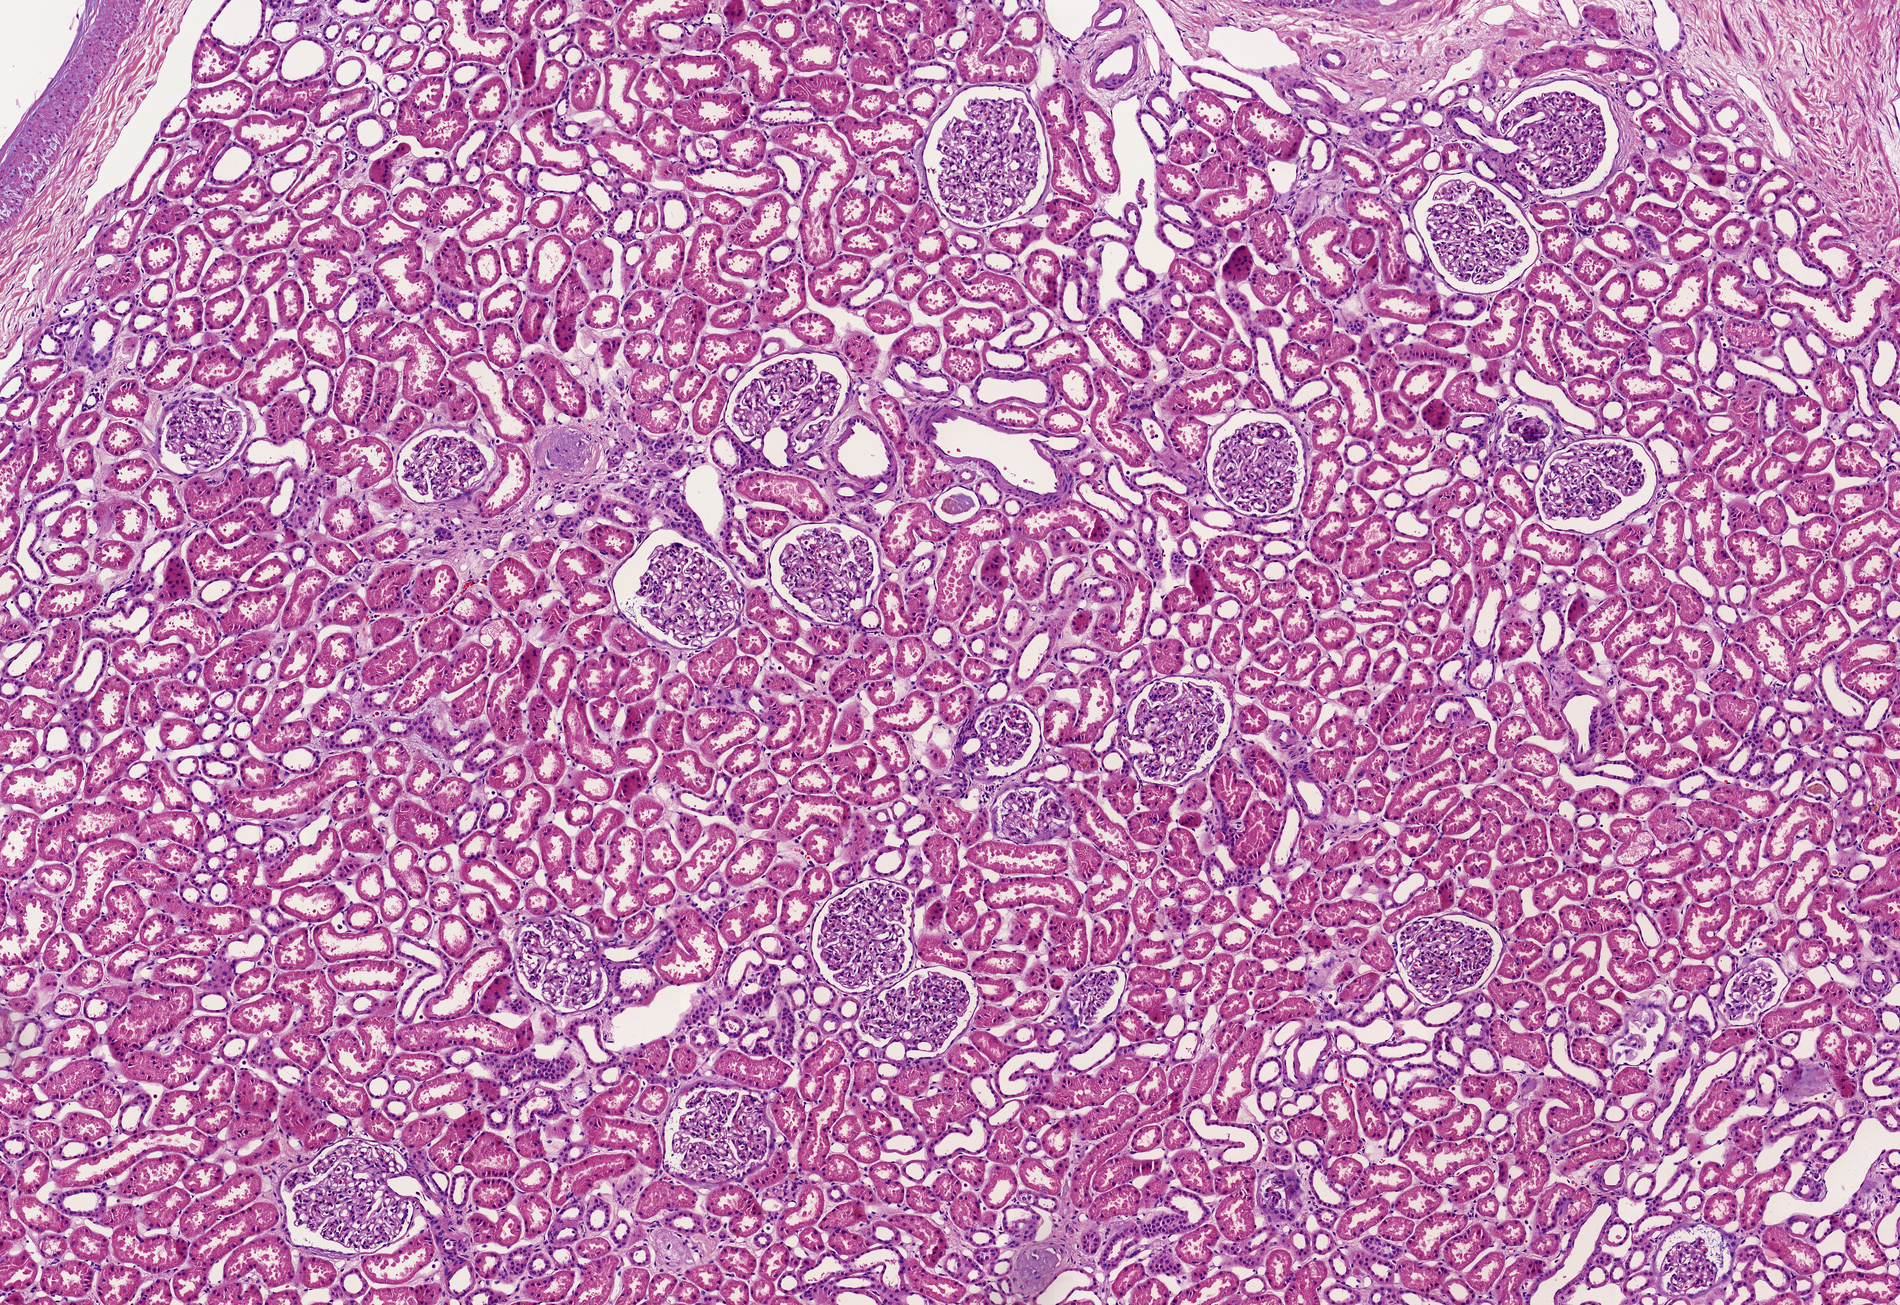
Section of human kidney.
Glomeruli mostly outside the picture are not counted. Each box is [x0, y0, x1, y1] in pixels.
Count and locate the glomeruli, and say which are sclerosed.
24 glomeruli: 23 normal and 1 sclerosed, so 4% are sclerosed.
Normal:
- [157, 391, 251, 482]
- [270, 1134, 419, 1267]
- [393, 424, 499, 504]
- [511, 908, 612, 1019]
- [610, 521, 748, 653]
- [656, 1078, 773, 1183]
- [720, 342, 850, 465]
- [768, 513, 884, 626]
- [807, 875, 918, 997]
- [851, 963, 984, 1063]
- [918, 79, 1054, 230]
- [958, 698, 1041, 779]
- [989, 782, 1070, 844]
- [1059, 963, 1129, 1034]
- [1121, 668, 1234, 785]
- [1200, 402, 1310, 526]
- [1387, 905, 1511, 1006]
- [1410, 166, 1539, 294]
- [1490, 74, 1631, 200]
- [1494, 401, 1558, 463]
- [1531, 437, 1661, 535]
- [1654, 1222, 1736, 1303]
- [1716, 952, 1790, 1027]
Sclerosed:
- [536, 427, 600, 483]